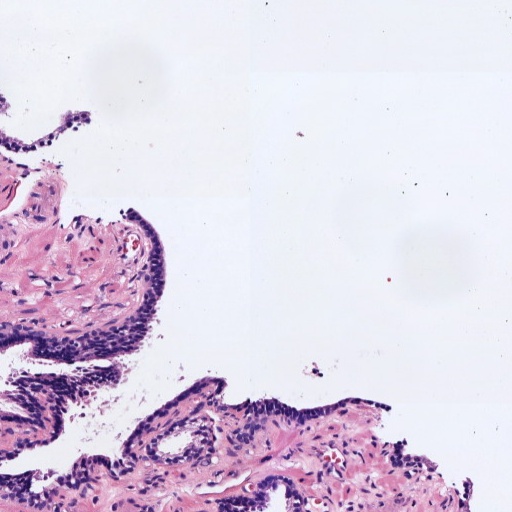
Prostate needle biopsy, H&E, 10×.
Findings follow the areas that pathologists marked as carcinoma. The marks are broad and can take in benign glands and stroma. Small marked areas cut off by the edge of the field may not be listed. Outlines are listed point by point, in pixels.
No carcinoma. Benign prostate.